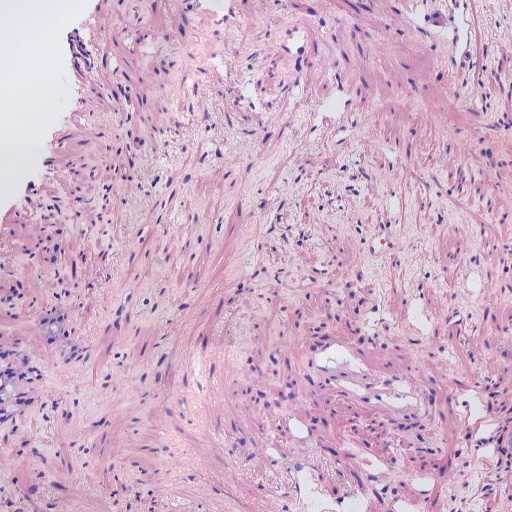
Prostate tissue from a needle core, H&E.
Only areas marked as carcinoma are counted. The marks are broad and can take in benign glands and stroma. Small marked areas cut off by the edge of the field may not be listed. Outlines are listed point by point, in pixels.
Diagnosis: prostatic adenocarcinoma
Gleason pattern 4: under 5% of the tissue
No cribriform glands.
Pattern 4:
63,302 53,303 31,321 30,338 16,339 0,347 0,429 23,417 38,403 38,395 32,390 46,377 40,362 55,361 72,370 82,368 90,360 91,345 70,325 68,307